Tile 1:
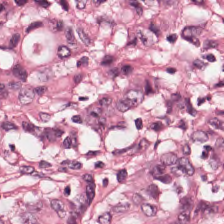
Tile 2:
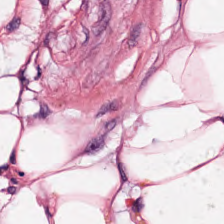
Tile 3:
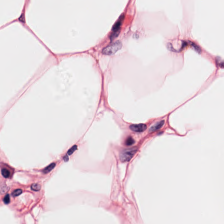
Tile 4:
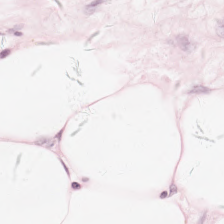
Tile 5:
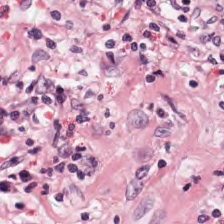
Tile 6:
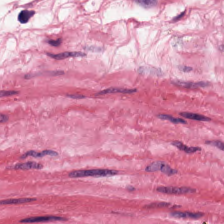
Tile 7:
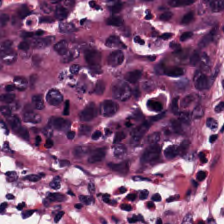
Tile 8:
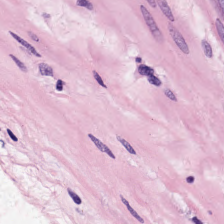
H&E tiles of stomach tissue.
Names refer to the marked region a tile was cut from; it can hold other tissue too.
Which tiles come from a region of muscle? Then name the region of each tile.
Tiles 6 and 8.
Tile 1: tumor epithelium.
Tile 2: adipose tissue.
Tile 3: adipose tissue.
Tile 4: adipose tissue.
Tile 5: stroma.
Tile 6: muscle.
Tile 7: tumor epithelium.
Tile 8: muscle.